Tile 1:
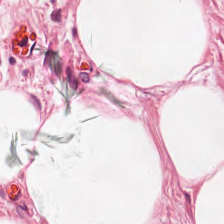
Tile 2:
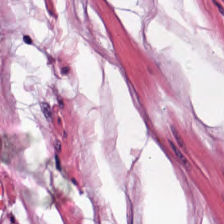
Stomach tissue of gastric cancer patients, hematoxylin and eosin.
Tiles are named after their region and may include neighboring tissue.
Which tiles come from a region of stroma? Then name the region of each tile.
None of them.
Tile 1: adipose tissue.
Tile 2: smooth muscle.